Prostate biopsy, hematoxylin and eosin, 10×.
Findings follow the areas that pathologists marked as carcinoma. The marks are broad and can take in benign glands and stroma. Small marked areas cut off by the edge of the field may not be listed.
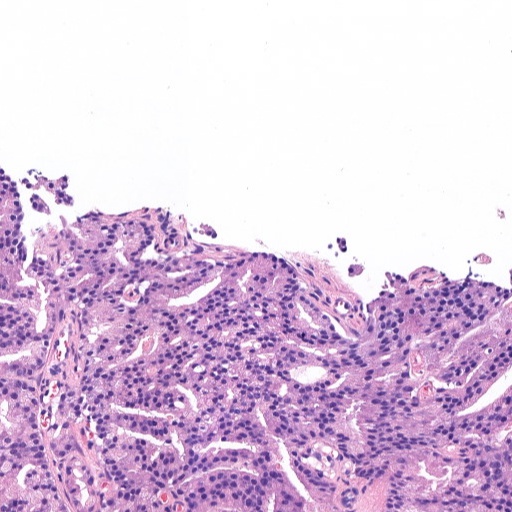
Adenocarcinoma, Gleason pattern 4 in about 90% of the tissue.